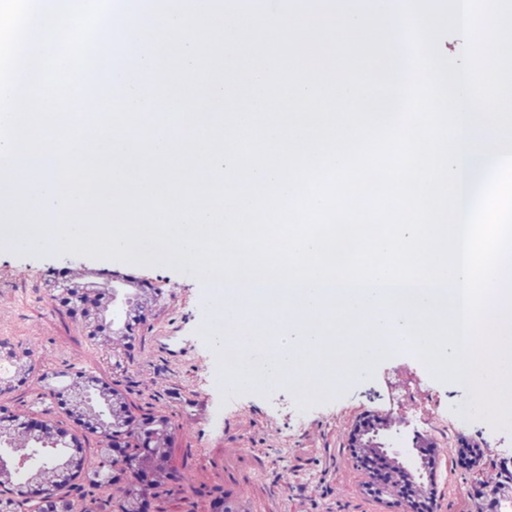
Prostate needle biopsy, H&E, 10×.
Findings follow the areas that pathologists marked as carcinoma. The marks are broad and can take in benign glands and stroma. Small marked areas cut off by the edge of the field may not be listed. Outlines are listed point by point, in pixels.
Adenocarcinoma, Gleason pattern 4 in about 75% of the tissue.
Cribriform pattern: absent.
Pattern 4:
0,277 0,511 511,511 511,473 435,413 398,413 238,496 186,496 193,390 148,307 93,265